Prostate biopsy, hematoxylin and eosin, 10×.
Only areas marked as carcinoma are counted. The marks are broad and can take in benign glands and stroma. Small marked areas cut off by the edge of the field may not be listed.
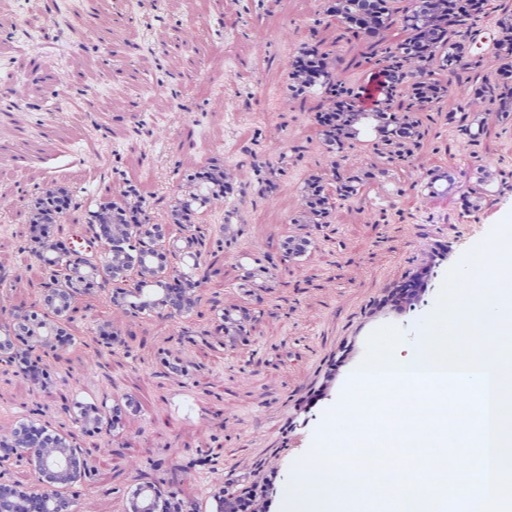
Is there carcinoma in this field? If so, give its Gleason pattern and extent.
Yes: adenocarcinoma, Gleason pattern 4.
Pattern 4 in under 5% of the tissue.